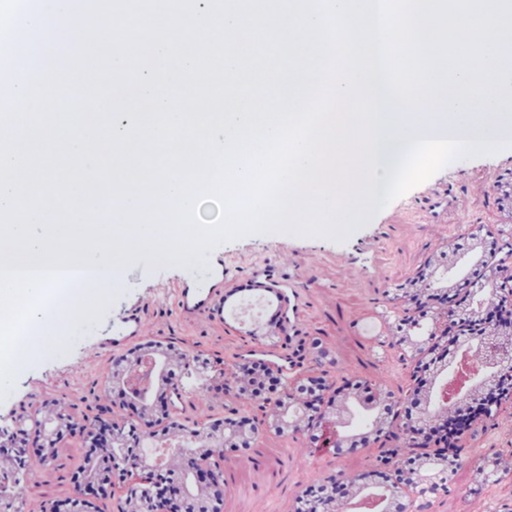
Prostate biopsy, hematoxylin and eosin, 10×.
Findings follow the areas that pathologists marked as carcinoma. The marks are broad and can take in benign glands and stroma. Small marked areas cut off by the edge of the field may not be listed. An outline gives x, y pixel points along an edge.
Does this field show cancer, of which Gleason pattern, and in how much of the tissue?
Yes: adenocarcinoma, Gleason pattern 4.
Pattern 4 in about 70% of the tissue.
No cribriform glands.
Pattern 4:
(462, 466) (444, 447) (410, 447) (406, 396) (366, 376) (393, 362) (384, 316) (349, 316) (350, 369) (326, 337) (299, 324) (293, 298) (260, 278) (220, 286) (215, 322) (244, 350) (241, 364) (200, 337) (144, 338) (104, 367) (97, 395) (49, 393) (0, 420) (0, 511) (237, 511) (224, 472) (269, 436) (294, 438) (329, 462) (377, 448) (364, 464) (296, 487) (281, 511) (440, 511)
(511, 161) (483, 179) (475, 218) (429, 253) (401, 316) (422, 355) (406, 424) (426, 440) (452, 442) (511, 407)
(506, 446) (491, 444) (467, 469) (460, 486) (466, 502) (457, 511) (484, 511) (488, 497) (511, 482) (511, 454)